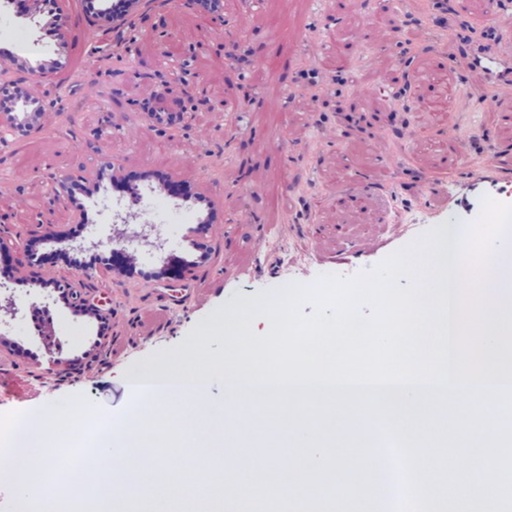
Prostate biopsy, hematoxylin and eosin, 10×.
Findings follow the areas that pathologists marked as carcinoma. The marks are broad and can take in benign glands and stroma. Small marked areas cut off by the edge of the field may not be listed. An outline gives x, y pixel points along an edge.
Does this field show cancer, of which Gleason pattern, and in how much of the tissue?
Benign prostatic tissue; no carcinoma.